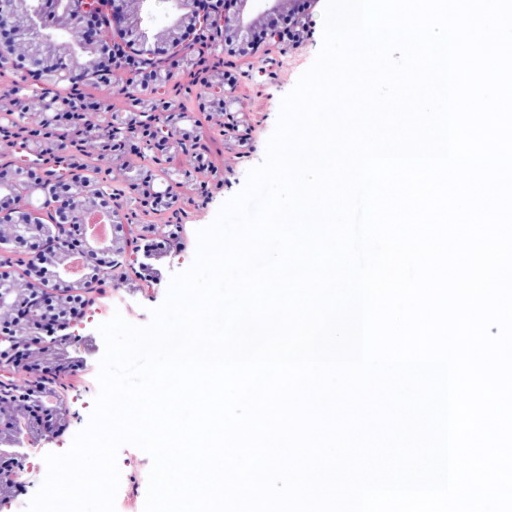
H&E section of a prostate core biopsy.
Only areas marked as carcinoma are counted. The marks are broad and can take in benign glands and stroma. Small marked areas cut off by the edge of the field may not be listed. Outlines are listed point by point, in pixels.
Prostatic adenocarcinoma, Gleason pattern 4 in about 80% of the tissue.
No cribriform glands.
Pattern 4:
298,0 0,0 0,480 63,332 225,152